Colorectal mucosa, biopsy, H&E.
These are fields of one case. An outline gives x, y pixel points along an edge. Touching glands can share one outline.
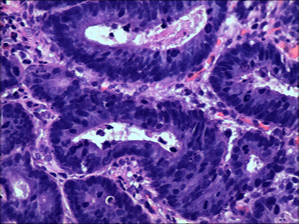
Tumor epithelium in the picture above:
0,56 0,90 15,87 15,77 18,73 18,69 12,61
1,96 0,223 62,223 56,184 29,162 35,141 32,115
27,67 24,83 32,95 59,113 50,139 55,161 68,174 133,155 157,197 195,219 213,216 259,184 269,187 283,169 282,141 261,128 238,128 226,161 222,127 186,96 169,96 150,109 120,93 79,85 59,62
33,4 35,8 44,10 54,6 61,7 82,0 33,0
42,29 99,76 152,82 203,64 226,0 88,0 50,15
65,183 70,210 79,223 149,223 142,208 106,177 68,179
225,46 210,74 220,100 264,123 277,122 298,132 298,97 267,86 253,87 241,78 258,70 262,76 269,72 281,83 298,87 298,62 263,41 247,41 233,48
235,10 236,16 241,23 246,23 251,20 259,21 265,16 264,7 267,0 239,0
298,189 291,188 276,195 258,199 255,202 253,223 298,223
285,0 283,4 281,19 286,25 298,25 298,0
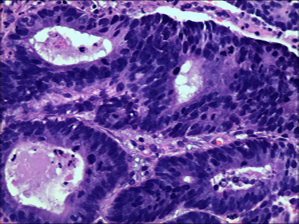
Tumor epithelium in the picture above:
0,60 0,121 91,110 102,126 181,138 298,126 298,56 212,21 56,6 19,18
124,151 85,124 4,128 0,223 92,223 106,195 134,182
298,154 283,138 251,137 159,158 151,178 116,196 106,221 148,223 206,207 242,223 298,223
165,223 225,223 220,218 203,213 186,214
225,0 283,30 298,29 298,0
The findings are those of adenocarcinoma.